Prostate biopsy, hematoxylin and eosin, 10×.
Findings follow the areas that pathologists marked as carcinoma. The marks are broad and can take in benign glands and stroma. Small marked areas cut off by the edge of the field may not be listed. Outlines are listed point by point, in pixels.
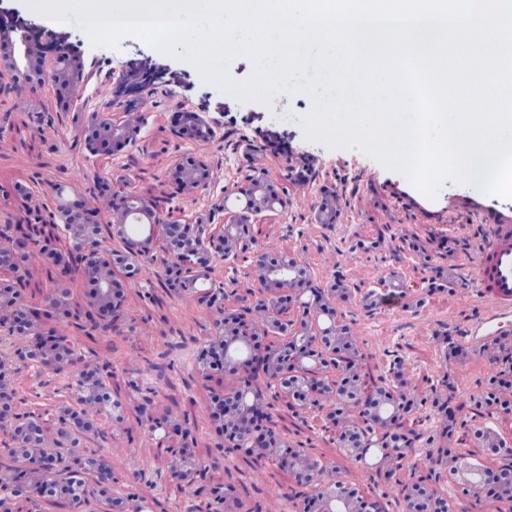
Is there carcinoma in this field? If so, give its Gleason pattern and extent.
Yes: prostatic adenocarcinoma, Gleason pattern 4.
Pattern 4 in about 85% of the tissue.
No cribriform glands.
Pattern 4:
(2, 21) (0, 511) (511, 511) (511, 288) (295, 206) (101, 54)